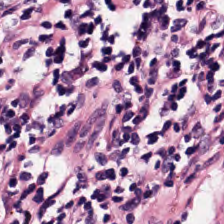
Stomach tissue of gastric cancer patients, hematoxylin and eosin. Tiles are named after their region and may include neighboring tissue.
Tissue type: lymphocyte aggregate.
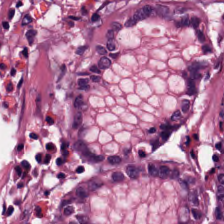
Tissue type: normal mucosa.
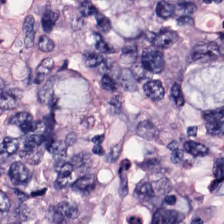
Tissue type: tumor epithelium.
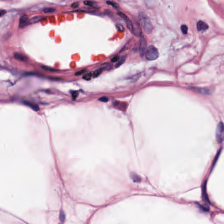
Tissue type: adipose tissue.